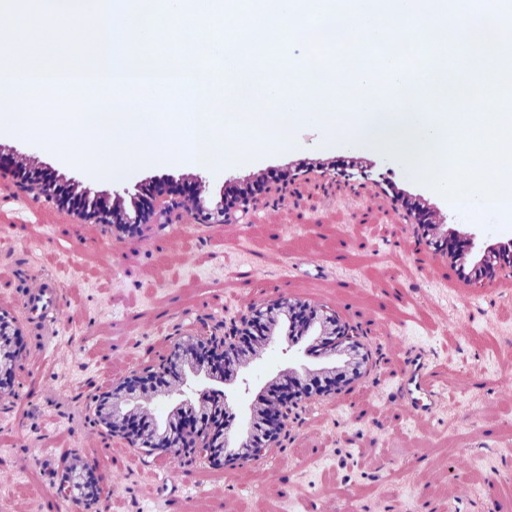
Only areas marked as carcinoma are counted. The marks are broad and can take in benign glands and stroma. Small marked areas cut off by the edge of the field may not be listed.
Prostate needle biopsy, H&E, 10×.
Benign prostatic tissue; no carcinoma.